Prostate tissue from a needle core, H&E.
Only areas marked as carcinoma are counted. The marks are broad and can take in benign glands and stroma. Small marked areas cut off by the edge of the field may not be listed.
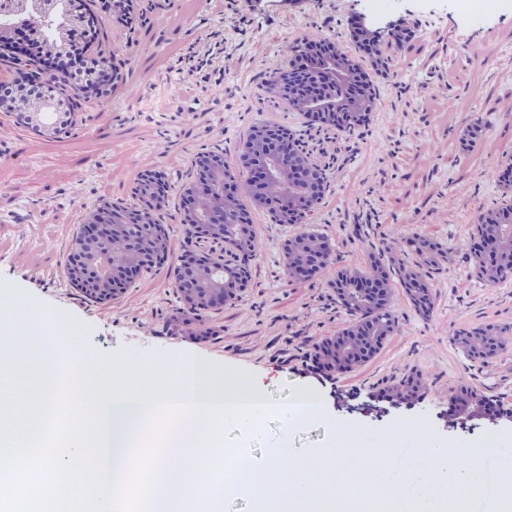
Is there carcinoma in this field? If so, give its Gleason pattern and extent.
Yes: prostatic adenocarcinoma, Gleason pattern 4.
Pattern 4 in about 50% of the tissue.